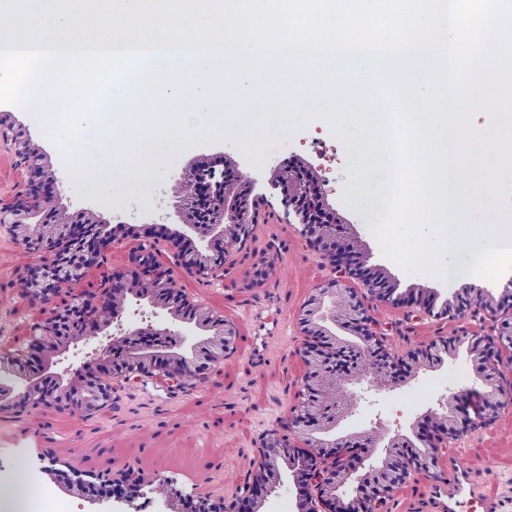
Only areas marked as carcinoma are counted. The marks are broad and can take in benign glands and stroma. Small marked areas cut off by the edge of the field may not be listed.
Prostate tissue from a needle core, H&E.
Benign prostatic tissue; no carcinoma.